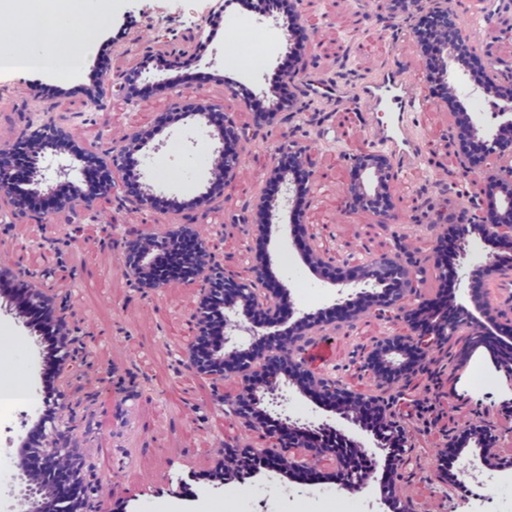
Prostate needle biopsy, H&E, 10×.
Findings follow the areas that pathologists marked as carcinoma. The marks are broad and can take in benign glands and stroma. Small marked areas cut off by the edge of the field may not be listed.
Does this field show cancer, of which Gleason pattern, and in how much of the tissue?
No carcinoma. Benign prostate.